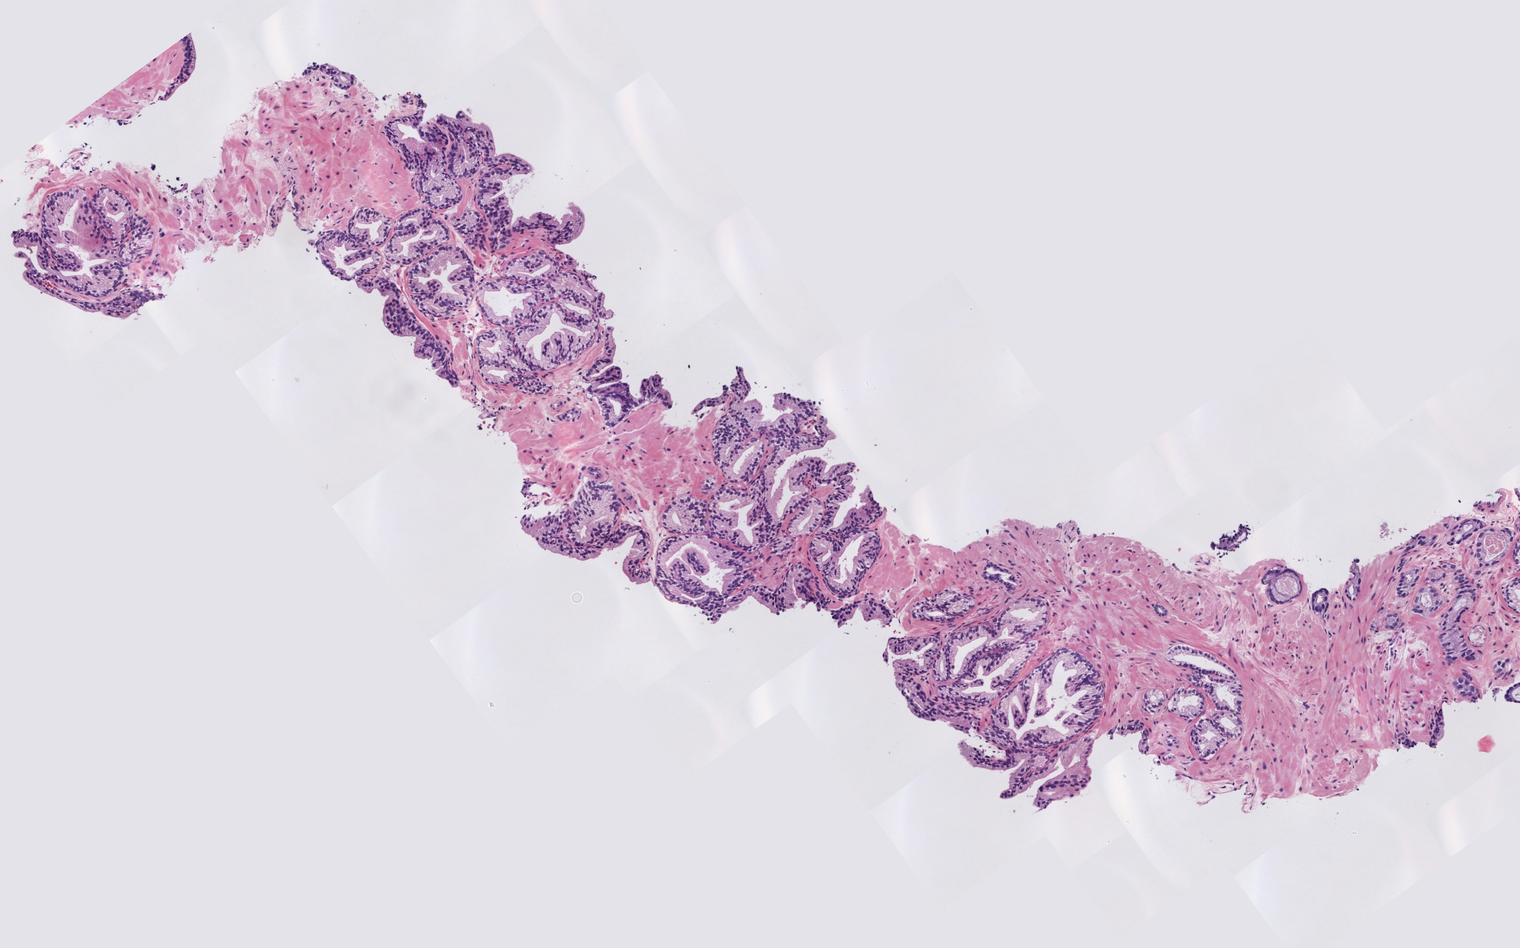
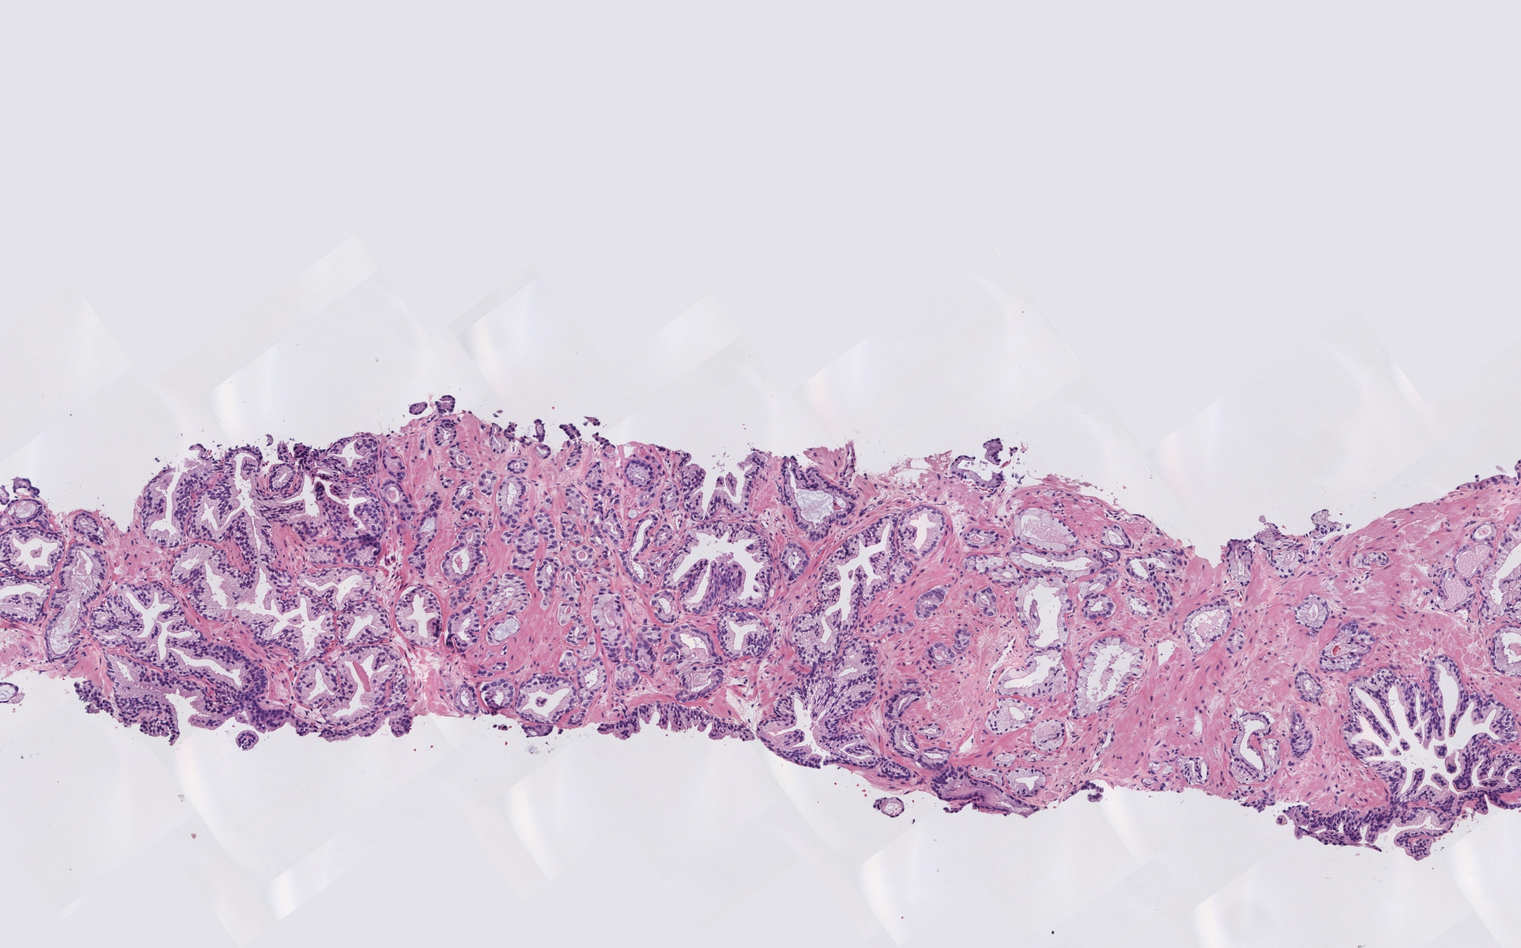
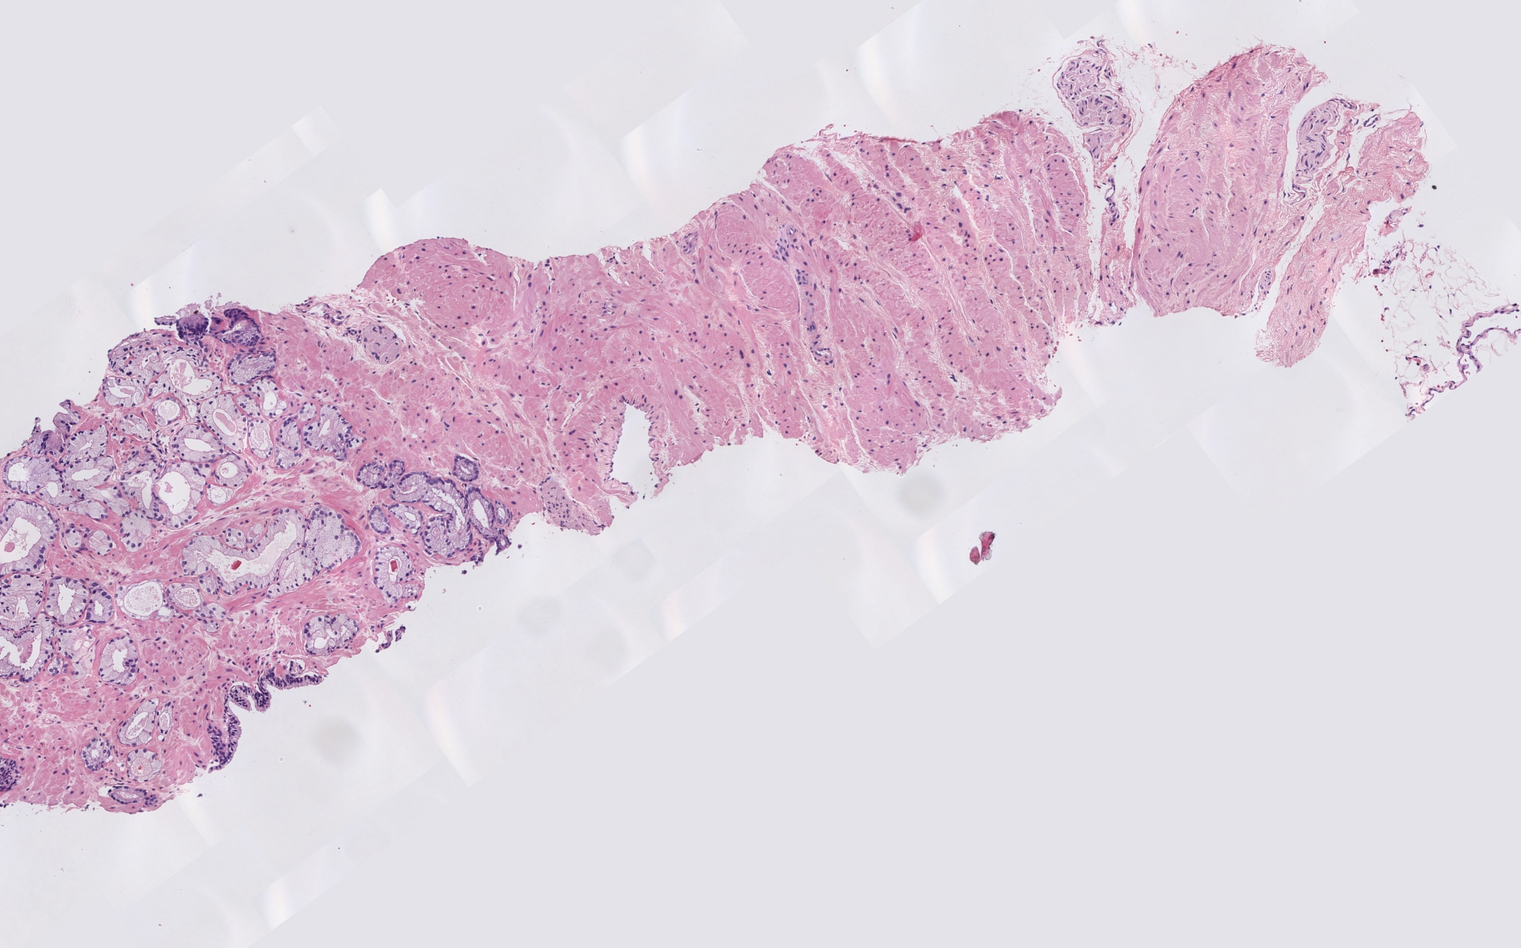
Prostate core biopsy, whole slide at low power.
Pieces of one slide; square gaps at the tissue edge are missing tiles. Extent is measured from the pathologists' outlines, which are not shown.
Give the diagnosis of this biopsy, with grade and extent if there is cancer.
Adenocarcinoma. The tumor in these pieces is Gleason pattern 3 and involves about 20% of the tissue.
The biopsy was reported as Gleason score 3+4=7, grade group 2.